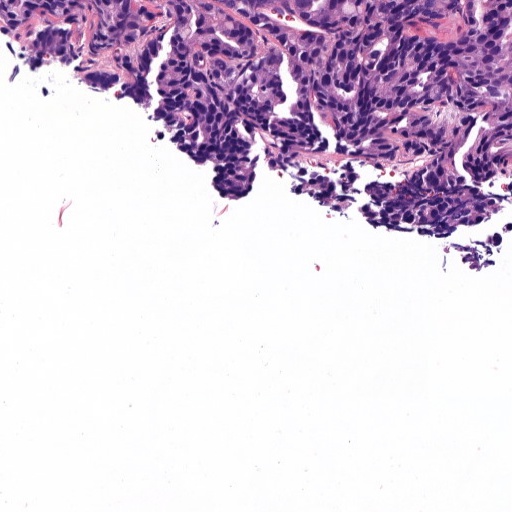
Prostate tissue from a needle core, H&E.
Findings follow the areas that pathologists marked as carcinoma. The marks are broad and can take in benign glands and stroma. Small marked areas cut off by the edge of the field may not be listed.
Prostatic adenocarcinoma, Gleason pattern 4 in about 5% of the tissue.
No cribriform glands.